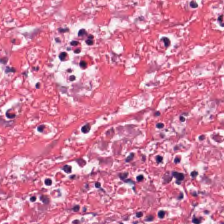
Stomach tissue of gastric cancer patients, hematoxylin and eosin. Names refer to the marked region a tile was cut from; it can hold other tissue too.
Region of debris.
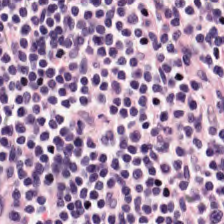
Region of lymphocyte aggregate.
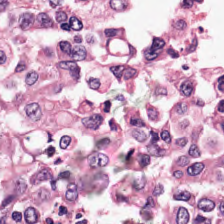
Region of tumor epithelium.
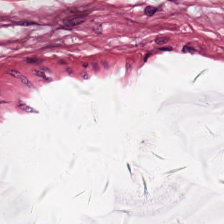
Region of mucin.